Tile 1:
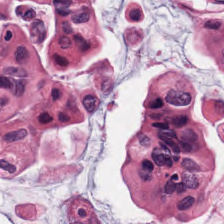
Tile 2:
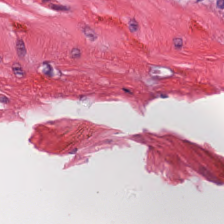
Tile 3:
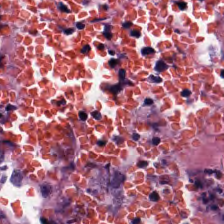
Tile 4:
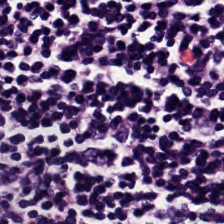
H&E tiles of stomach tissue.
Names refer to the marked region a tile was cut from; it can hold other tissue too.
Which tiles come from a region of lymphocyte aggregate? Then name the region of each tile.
Tile 4.
Tile 1: tumor epithelium.
Tile 2: smooth muscle.
Tile 3: debris.
Tile 4: lymphocyte aggregate.